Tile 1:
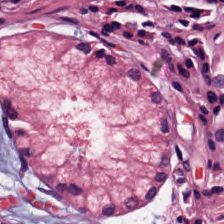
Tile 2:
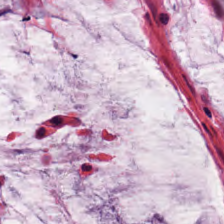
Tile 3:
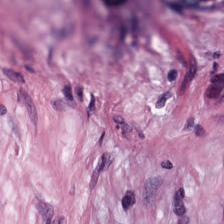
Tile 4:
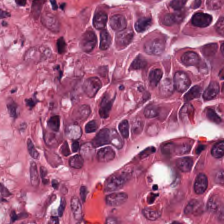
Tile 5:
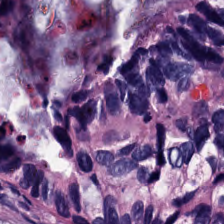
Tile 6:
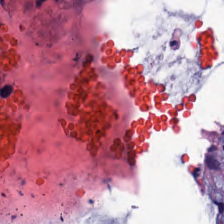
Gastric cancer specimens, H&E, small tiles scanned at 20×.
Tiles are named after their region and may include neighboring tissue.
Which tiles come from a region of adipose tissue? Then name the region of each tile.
None of them.
Tile 1: normal gastric mucosa.
Tile 2: mucin.
Tile 3: stroma.
Tile 4: tumor epithelium.
Tile 5: tumor epithelium.
Tile 6: debris.